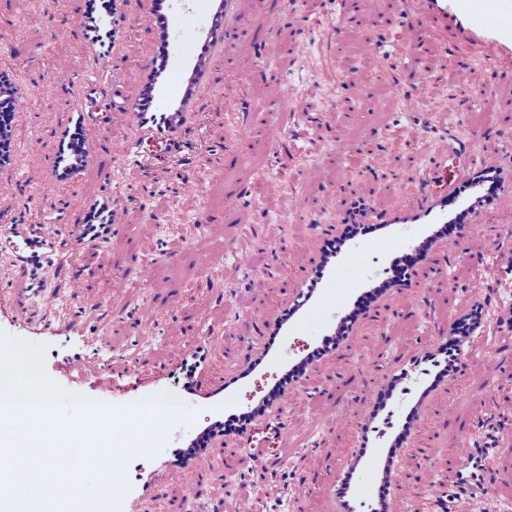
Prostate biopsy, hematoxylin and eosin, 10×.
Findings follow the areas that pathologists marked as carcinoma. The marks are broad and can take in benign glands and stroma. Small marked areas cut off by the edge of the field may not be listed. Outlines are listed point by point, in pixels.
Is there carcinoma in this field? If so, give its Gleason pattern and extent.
No carcinoma. Benign prostate.